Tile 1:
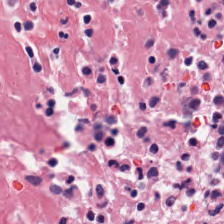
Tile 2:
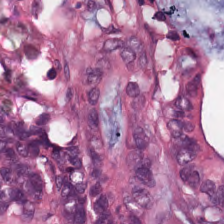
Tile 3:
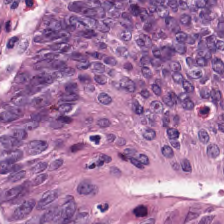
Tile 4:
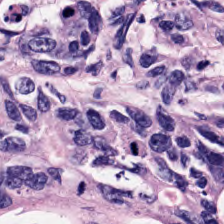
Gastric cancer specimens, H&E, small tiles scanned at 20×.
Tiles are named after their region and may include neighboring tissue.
Tile 1: debris.
Tile 2: tumor epithelium.
Tile 3: tumor epithelium.
Tile 4: tumor epithelium.